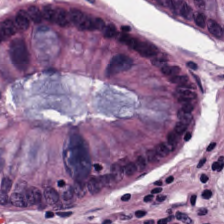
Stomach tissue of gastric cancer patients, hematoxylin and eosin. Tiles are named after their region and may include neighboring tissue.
Region of normal mucosa.
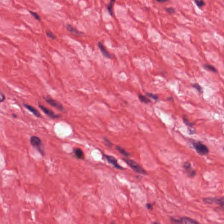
Region of muscle.
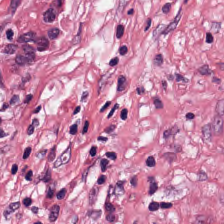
Region of stroma.
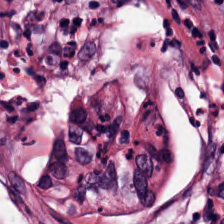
Region of tumor epithelium.
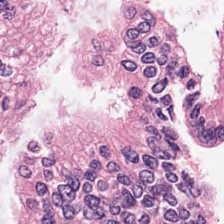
Region of tumor epithelium.
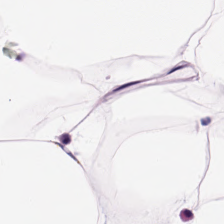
Region of adipose tissue.